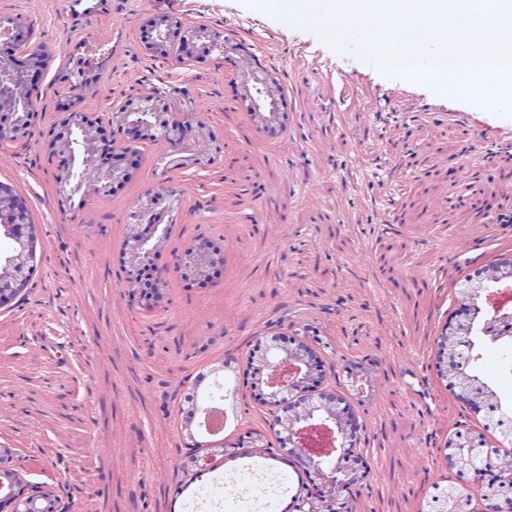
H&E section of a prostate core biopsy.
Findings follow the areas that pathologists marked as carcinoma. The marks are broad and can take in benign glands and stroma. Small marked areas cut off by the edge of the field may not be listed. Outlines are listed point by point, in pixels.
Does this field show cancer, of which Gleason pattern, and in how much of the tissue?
Yes: adenocarcinoma of the prostate, Gleason pattern 3.
Pattern 3 in about 20% of the tissue.
Pattern 3:
0,0 4,143 108,261 120,305 168,309 146,318 207,298 225,277 223,261 209,243 182,239 190,185 244,144 284,128 290,93 239,38 171,22 143,24 142,74 123,90 119,42 35,61 28,49 35,16 21,0